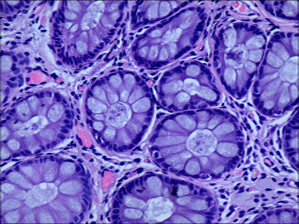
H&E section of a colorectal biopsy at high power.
Findings: benign colorectal glands without dysplasia.